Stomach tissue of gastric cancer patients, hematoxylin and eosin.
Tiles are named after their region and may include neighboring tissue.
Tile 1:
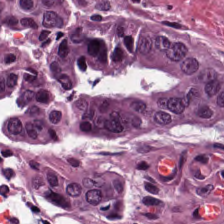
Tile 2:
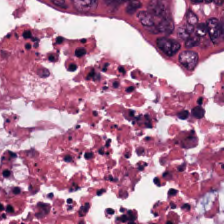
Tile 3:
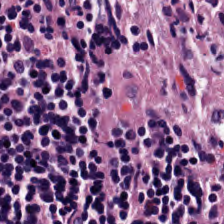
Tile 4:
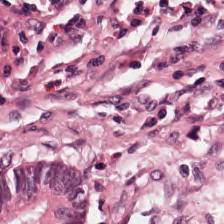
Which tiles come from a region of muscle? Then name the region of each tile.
None of them.
Tile 1: tumor epithelium.
Tile 2: debris.
Tile 3: lymphocyte aggregate.
Tile 4: stroma.